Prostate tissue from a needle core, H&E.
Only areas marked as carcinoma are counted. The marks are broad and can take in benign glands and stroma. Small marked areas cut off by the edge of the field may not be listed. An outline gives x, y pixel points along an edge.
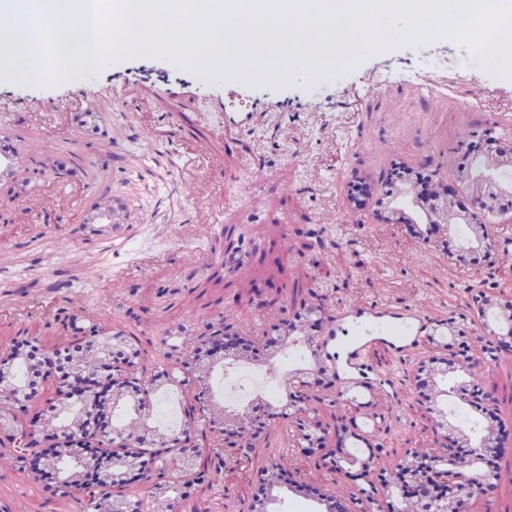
Adenocarcinoma, Gleason pattern 4 in about 50% of the tissue.
Cribriform pattern: absent.
Pattern 4:
0,137 0,226 13,242 30,249 71,227 83,212 85,198 70,186 53,185 21,141
511,136 478,130 454,173 433,183 398,157 360,176 365,221 477,287 473,304 426,322 356,312 194,374 205,336 179,324 147,340 95,330 55,349 13,334 0,346 0,462 81,510 140,491 154,469 148,502 196,511 208,504 221,442 279,432 315,457 259,464 244,511 284,511 288,499 320,511 484,511 482,498 511,500